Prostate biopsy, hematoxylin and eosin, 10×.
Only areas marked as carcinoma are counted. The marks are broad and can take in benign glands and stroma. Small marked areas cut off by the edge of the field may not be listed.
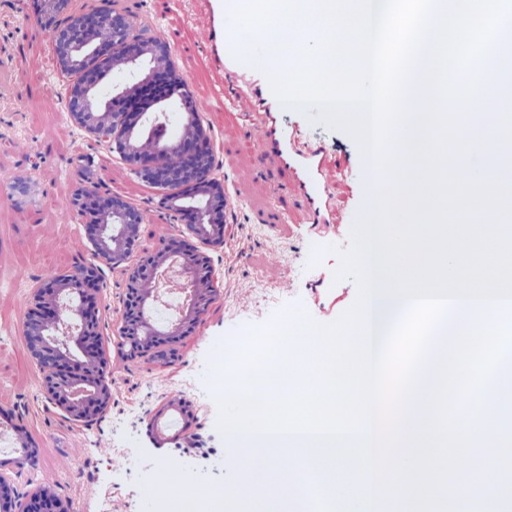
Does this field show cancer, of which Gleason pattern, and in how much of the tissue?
Yes: prostatic adenocarcinoma, Gleason pattern 3.
Pattern 3 in about 50% of the tissue.